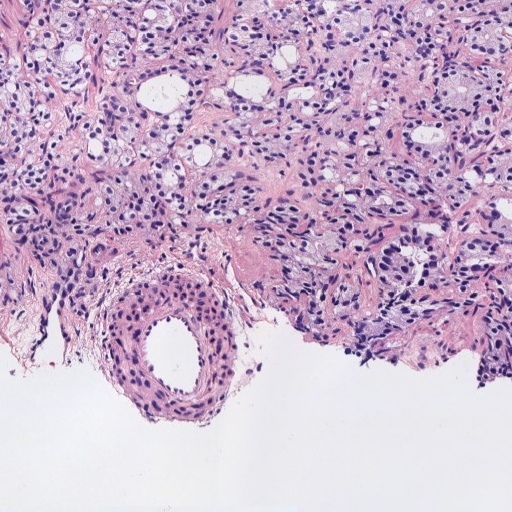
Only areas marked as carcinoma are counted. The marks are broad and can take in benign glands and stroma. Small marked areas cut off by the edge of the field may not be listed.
H&E section of a prostate core biopsy.
Prostatic adenocarcinoma, Gleason pattern 4 in about 85% of the tissue.
Cribriform pattern: absent.